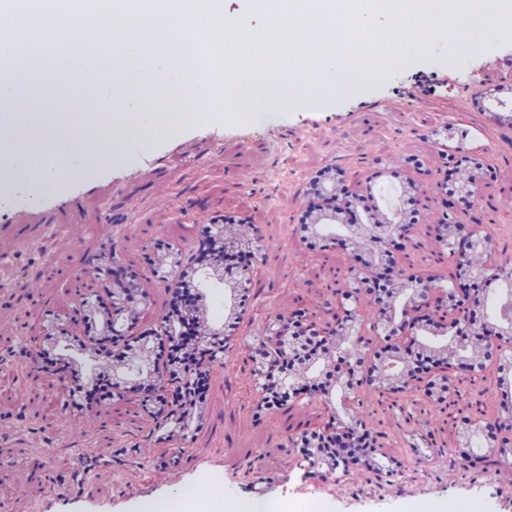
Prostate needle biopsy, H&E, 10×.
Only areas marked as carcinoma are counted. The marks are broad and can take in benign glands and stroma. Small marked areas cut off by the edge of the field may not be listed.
Adenocarcinoma, Gleason pattern 4 in about 55% of the tissue.